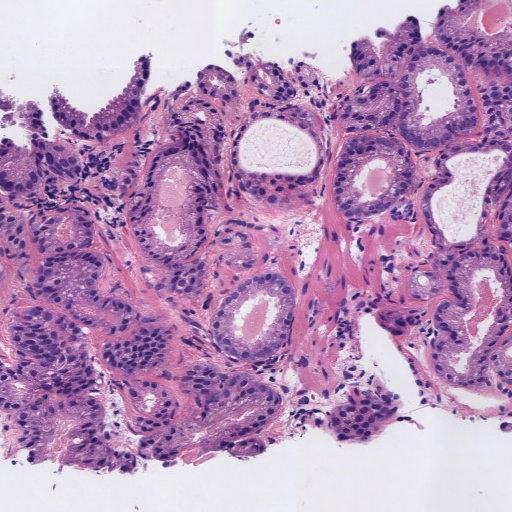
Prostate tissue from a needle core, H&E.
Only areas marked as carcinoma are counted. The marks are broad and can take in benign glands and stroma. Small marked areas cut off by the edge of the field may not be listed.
Diagnosis: prostatic adenocarcinoma
Gleason pattern 3: nearly all of the tissue